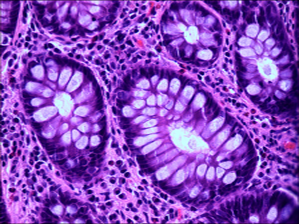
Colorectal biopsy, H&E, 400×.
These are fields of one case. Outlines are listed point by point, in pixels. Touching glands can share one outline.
Crypts in the picture above:
19,0 0,0 0,54 5,48 7,38 13,35
49,52 29,63 21,84 25,117 66,179 89,180 108,142 103,91 89,68
29,0 35,16 49,32 71,37 91,37 115,22 123,0
32,212 34,223 91,223 86,213 87,204 59,188 50,191 48,197
127,70 113,112 139,173 187,207 242,186 257,157 239,121 177,71 156,64
173,0 160,21 163,44 186,69 211,67 222,41 217,17 197,0
298,205 284,192 271,188 243,193 221,204 218,209 187,220 186,223 298,223
204,0 236,31 241,47 232,71 246,95 264,113 297,115 298,54 278,7 270,0
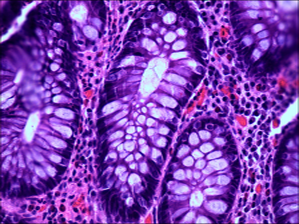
Crypts in the picture above:
32,0 0,0 0,36 8,29 23,6
103,0 42,0 0,43 1,197 46,193 62,178 81,104 79,57 104,33
188,0 150,0 135,11 99,91 94,155 108,223 138,223 152,204 181,111 204,75 206,45
227,124 196,117 179,135 165,170 157,223 225,222 241,168
230,0 231,34 246,79 270,88 280,68 298,54 298,0
298,119 282,127 273,158 274,223 298,223
Findings: benign colorectal glands without dysplasia.